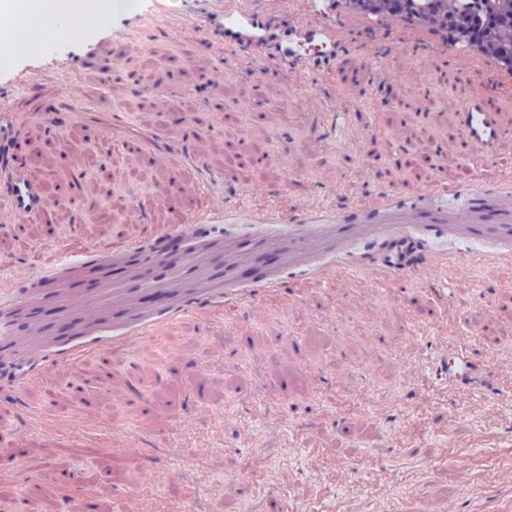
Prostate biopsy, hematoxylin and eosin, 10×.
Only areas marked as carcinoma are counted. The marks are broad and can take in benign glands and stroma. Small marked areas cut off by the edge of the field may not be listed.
Adenocarcinoma, Gleason pattern 4 in under 5% of the tissue.
Cribriform pattern: absent.